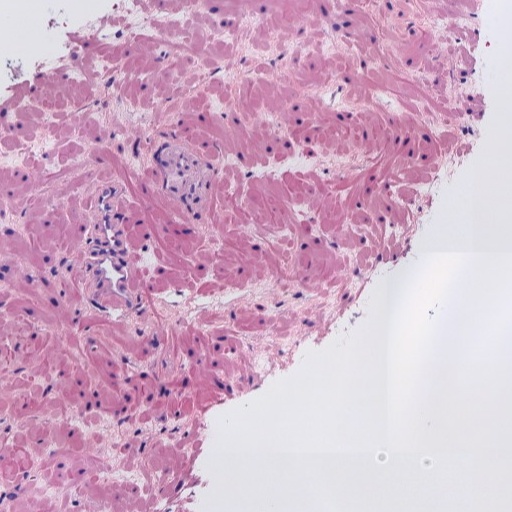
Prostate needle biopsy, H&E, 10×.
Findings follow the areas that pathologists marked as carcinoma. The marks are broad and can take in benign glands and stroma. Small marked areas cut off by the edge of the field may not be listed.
Benign prostatic tissue; no carcinoma.